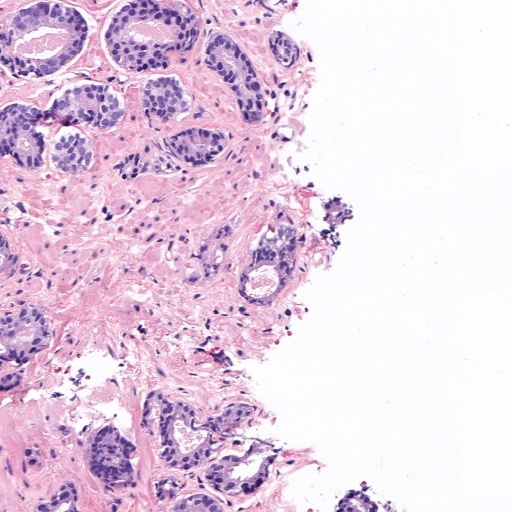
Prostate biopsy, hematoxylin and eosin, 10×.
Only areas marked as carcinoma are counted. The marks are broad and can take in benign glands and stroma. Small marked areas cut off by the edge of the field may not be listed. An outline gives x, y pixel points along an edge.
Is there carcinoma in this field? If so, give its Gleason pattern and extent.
Yes: adenocarcinoma, Gleason pattern 3.
Pattern 3 in about 15% of the tissue.
Pattern 3:
0,18 0,72 12,80 57,75 104,44 117,68 144,77 168,74 182,63 201,66 234,94 248,128 270,119 272,96 239,36 208,30 186,0 116,0 96,11 43,0
277,448 268,438 255,437 235,454 212,453 190,471 160,476 150,497 164,511 232,511 274,471